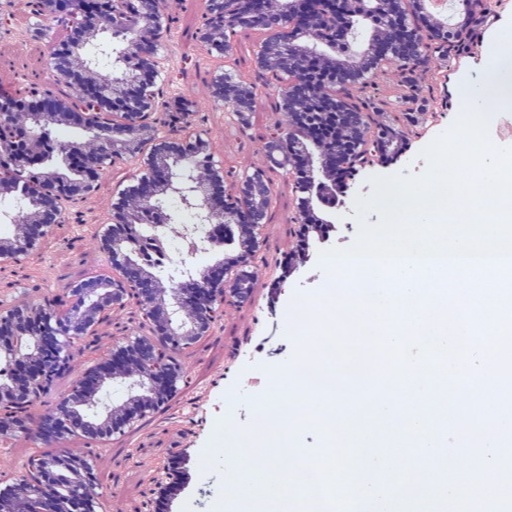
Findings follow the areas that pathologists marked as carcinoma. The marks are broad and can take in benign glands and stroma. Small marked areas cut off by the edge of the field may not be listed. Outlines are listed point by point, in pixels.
H&E section of a prostate core biopsy.
Prostatic adenocarcinoma, Gleason pattern 4 in about 10% of the tissue.
No cribriform glands.
Pattern 4:
185,29 188,47 206,66 254,46 256,67 272,86 392,80 421,43 405,0 197,0